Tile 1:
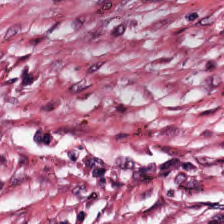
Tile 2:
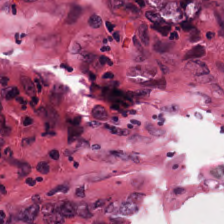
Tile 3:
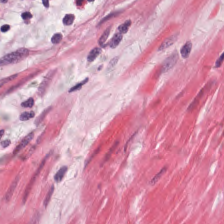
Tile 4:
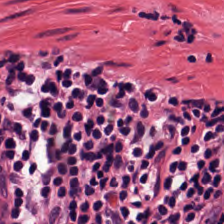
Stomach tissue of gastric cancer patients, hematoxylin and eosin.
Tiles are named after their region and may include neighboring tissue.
Tile 1: stroma.
Tile 2: tumor epithelium.
Tile 3: smooth muscle.
Tile 4: lymphocyte aggregate.